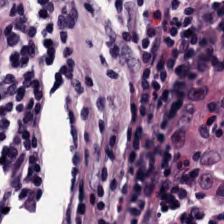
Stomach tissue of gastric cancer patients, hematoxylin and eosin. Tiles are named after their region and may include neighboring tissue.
Region of lymphocyte aggregate.